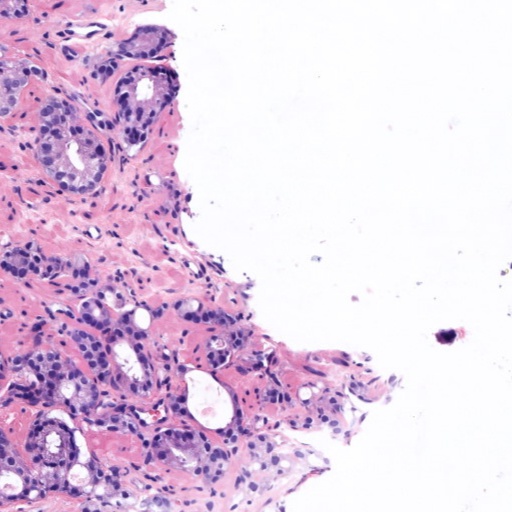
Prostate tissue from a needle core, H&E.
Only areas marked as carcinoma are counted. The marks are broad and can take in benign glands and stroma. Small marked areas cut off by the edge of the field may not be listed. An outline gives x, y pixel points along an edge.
Diagnosis: adenocarcinoma
Gleason pattern 4: about 85% of the tissue
Pattern 4:
0,0 0,511 290,445 308,395 236,337 232,279 182,232 161,7